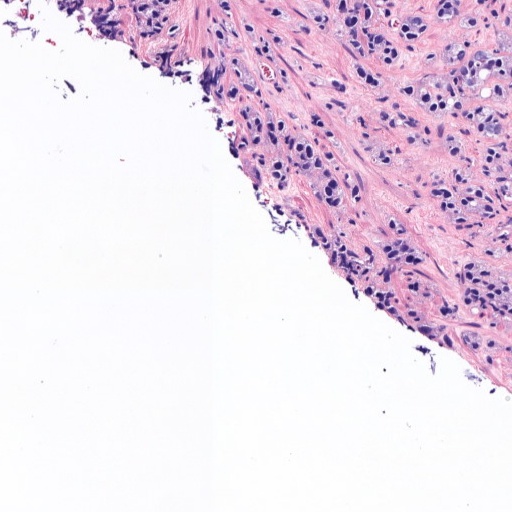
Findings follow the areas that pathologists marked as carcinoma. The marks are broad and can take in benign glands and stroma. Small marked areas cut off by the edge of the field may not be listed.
H&E section of a prostate core biopsy.
Diagnosis: prostatic adenocarcinoma
Gleason pattern 5: about 20% of the tissue